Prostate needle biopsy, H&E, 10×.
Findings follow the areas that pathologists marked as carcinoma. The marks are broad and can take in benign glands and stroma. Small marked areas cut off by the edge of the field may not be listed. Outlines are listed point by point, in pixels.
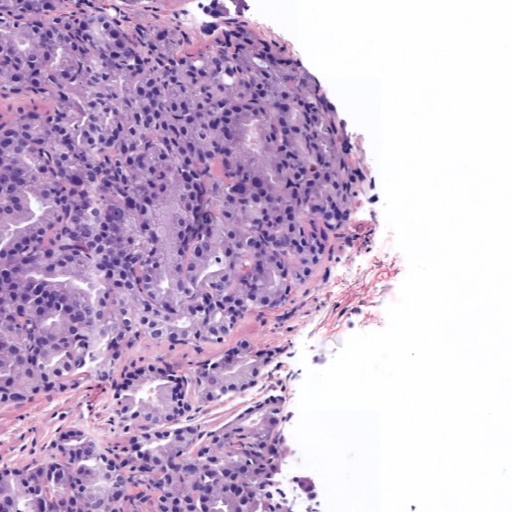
Prostatic adenocarcinoma, Gleason pattern 4 in nearly all of the tissue.
Pattern 4:
0,0 0,511 281,511 269,416 356,202 347,121 179,0